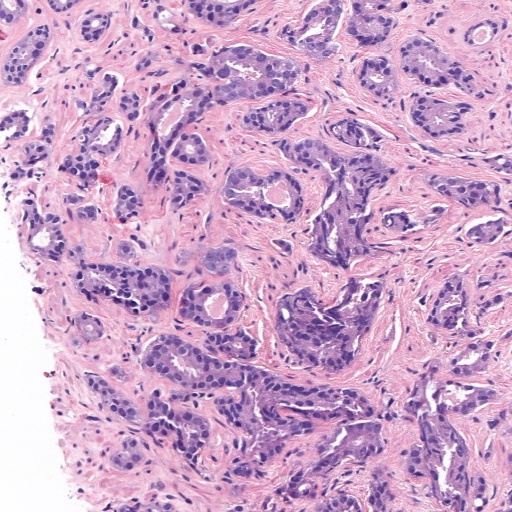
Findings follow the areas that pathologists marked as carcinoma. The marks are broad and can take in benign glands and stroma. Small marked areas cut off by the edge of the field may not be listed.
Prostate needle biopsy, H&E, 10×.
Adenocarcinoma of the prostate, Gleason pattern 3 in about 10% and pattern 4 in under 5% of the tissue.